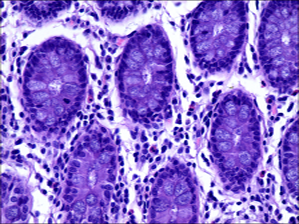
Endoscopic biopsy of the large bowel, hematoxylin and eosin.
Diagnosis: normal mucosa.